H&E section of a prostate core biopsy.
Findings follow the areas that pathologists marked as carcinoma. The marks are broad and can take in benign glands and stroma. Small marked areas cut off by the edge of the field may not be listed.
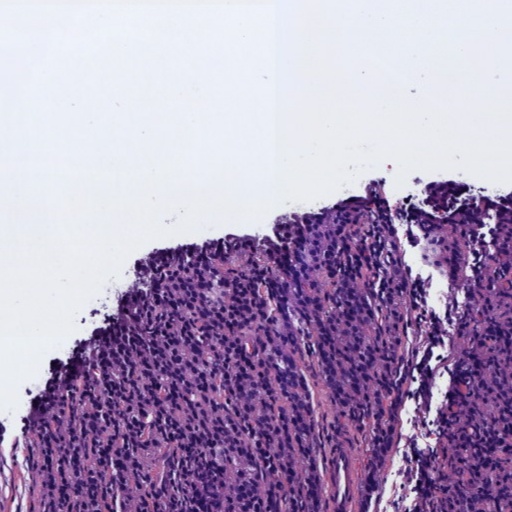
Adenocarcinoma of the prostate, Gleason pattern 5 in about 85% of the tissue.